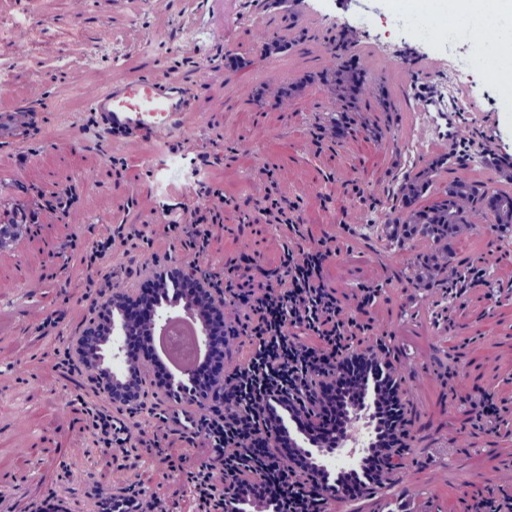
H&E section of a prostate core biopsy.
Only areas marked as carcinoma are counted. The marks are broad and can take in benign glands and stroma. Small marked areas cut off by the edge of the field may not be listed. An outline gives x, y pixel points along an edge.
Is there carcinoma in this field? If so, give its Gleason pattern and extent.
Yes: adenocarcinoma of the prostate, Gleason pattern 5.
Pattern 5 in under 5% of the tissue.
Pattern 5:
311,27 308,25 298,27 289,36 268,37 261,41 258,47 260,52 252,54 245,49 233,48 221,51 217,58 220,65 228,72 239,74 256,72 304,50 310,38
371,74 361,70 360,67 365,59 362,55 357,54 334,71 318,69 302,75 295,84 281,89 271,99 273,89 280,83 276,79 268,85 262,86 247,100 247,103 259,108 268,106 268,113 273,114 282,111 297,98 310,95 322,88 324,94 331,101 335,101 337,109 333,112 332,127 320,120 311,122 308,127 308,134 314,148 311,153 311,164 321,164 328,158 327,144 330,140 335,140 339,145 344,145 357,132 357,126 362,122 359,119 359,112 365,98 364,88